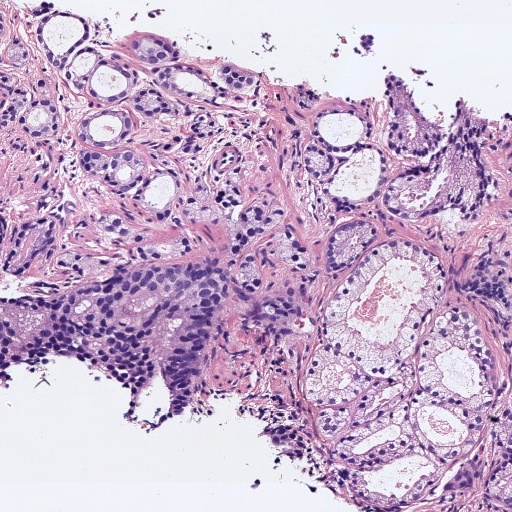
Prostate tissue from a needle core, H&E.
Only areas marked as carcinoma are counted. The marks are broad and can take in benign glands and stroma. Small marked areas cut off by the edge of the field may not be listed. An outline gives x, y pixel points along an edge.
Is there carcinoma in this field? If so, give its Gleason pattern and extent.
Yes: prostatic adenocarcinoma, Gleason pattern 3.
Pattern 3 in about 30% of the tissue.
Pattern 3:
0,8 0,44 35,38 56,74 53,90 24,110 24,137 40,148 74,139 92,193 129,204 152,230 169,227 186,207 186,183 148,158 129,137 130,129 171,116 176,101 231,104 220,80 206,65 149,33 116,31 55,7 31,17
391,234 323,303 296,394 309,433 356,500 375,511 413,511 483,439 505,374 484,328 454,303 444,256 423,238